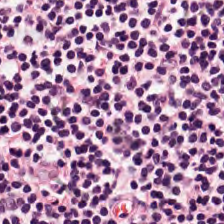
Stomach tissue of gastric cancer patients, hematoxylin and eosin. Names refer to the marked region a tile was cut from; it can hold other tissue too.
Lymphocyte aggregate.
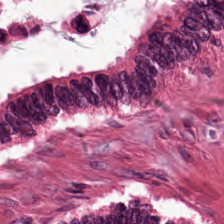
Tumor epithelium.
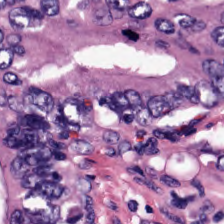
Tumor epithelium.
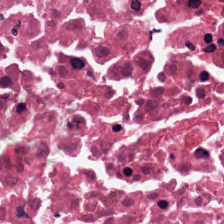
Debris.
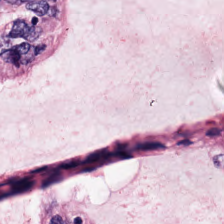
Mucus.
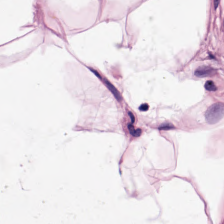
Adipose tissue.